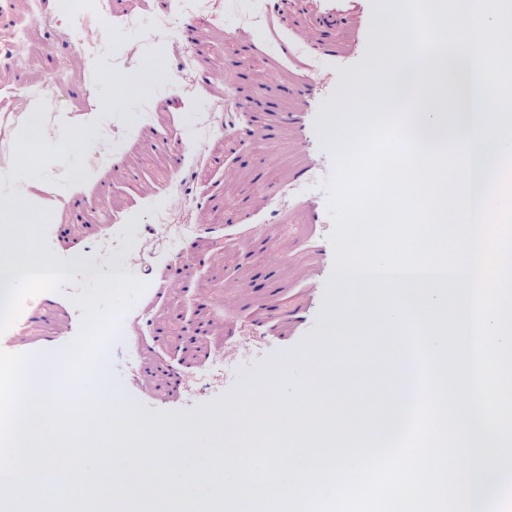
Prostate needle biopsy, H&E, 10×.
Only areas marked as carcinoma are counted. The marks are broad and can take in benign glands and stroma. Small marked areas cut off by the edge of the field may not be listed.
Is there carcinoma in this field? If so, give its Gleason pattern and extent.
No carcinoma. Benign prostate.